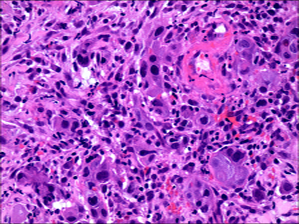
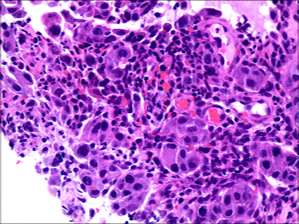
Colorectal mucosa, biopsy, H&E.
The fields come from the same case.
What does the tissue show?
Colorectal adenocarcinoma.